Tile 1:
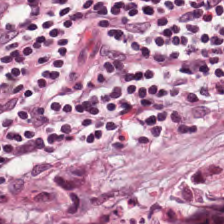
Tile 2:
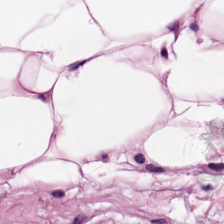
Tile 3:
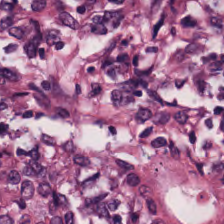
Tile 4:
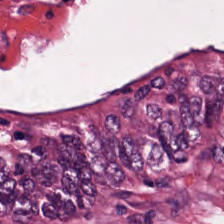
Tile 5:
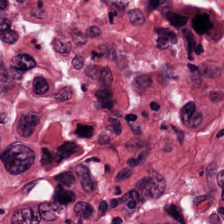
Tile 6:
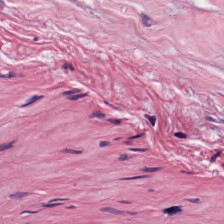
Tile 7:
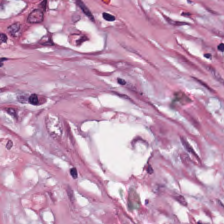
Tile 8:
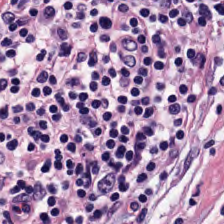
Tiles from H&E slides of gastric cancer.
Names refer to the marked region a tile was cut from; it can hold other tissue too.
Tile 1: lymphocyte aggregate.
Tile 2: adipose tissue.
Tile 3: tumor epithelium.
Tile 4: tumor epithelium.
Tile 5: tumor epithelium.
Tile 6: muscle.
Tile 7: stroma.
Tile 8: lymphocyte aggregate.